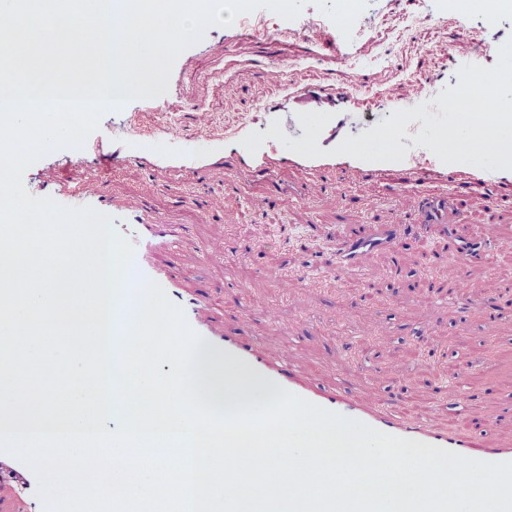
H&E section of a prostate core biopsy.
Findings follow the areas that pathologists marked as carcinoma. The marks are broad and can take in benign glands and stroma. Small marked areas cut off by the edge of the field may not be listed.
No carcinoma. Benign prostate.